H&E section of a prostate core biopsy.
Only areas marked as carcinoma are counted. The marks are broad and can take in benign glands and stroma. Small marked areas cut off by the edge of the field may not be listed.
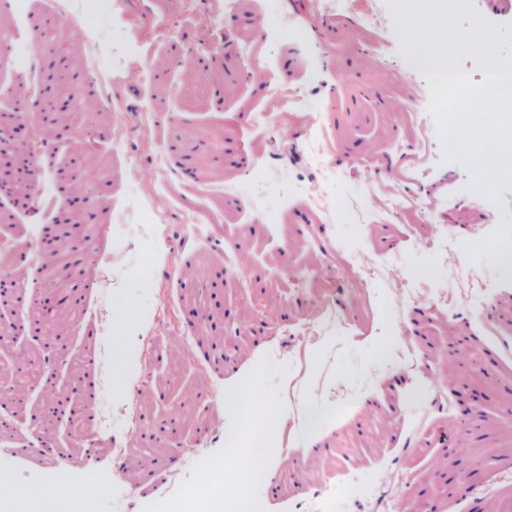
Benign prostatic tissue; no carcinoma.